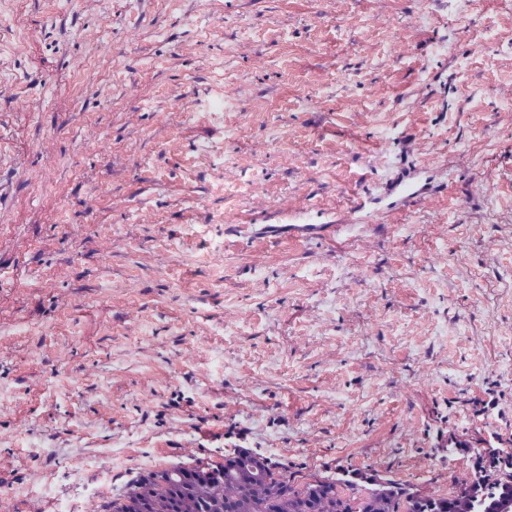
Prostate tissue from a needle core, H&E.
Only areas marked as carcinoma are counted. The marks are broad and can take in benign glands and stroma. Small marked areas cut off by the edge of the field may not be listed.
Adenocarcinoma of the prostate, Gleason pattern 4 in under 5% of the tissue.